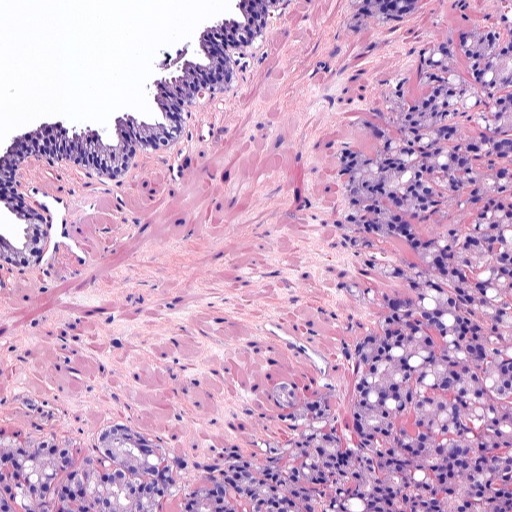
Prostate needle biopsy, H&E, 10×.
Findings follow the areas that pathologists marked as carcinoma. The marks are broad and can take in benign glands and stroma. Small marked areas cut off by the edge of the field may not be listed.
Adenocarcinoma of the prostate, Gleason pattern 4 in about 45% of the tissue.
No cribriform glands.